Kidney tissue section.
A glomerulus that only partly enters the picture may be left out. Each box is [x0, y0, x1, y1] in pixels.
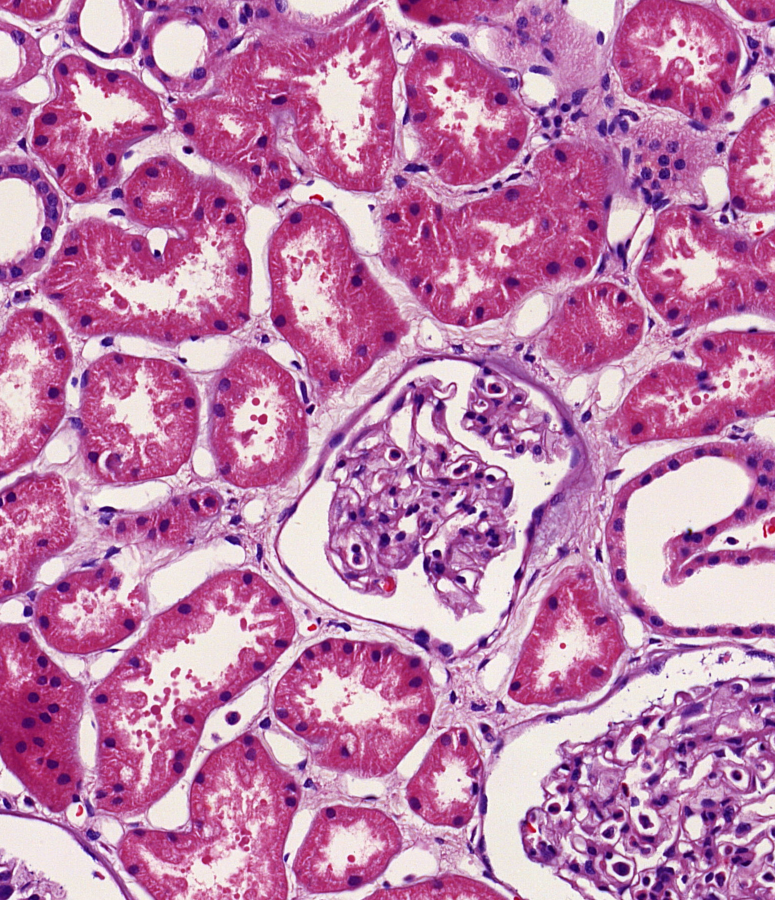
2 glomeruli, none sclerotic.
Non-sclerosed:
- [259, 328, 589, 660]
- [466, 632, 774, 899] (cut by the edge)